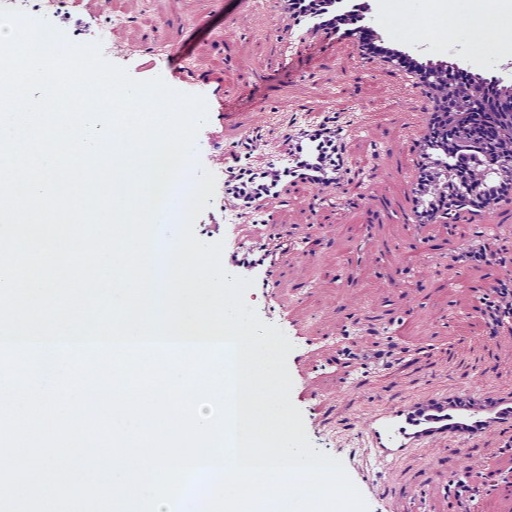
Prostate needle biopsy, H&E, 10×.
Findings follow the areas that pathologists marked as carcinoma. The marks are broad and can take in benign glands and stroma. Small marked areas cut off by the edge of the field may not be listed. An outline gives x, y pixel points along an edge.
Benign prostatic tissue; no carcinoma.